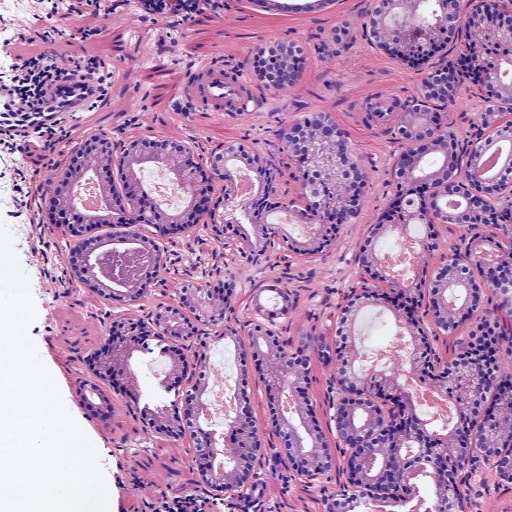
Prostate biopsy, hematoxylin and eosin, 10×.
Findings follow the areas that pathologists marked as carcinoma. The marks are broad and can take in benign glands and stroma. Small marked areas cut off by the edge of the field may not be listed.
Diagnosis: prostatic adenocarcinoma
Gleason pattern 3: about 20% of the tissue
Gleason pattern 4: about 15% of the tissue